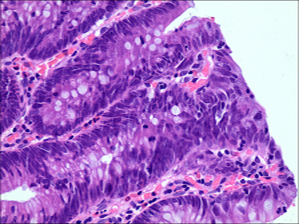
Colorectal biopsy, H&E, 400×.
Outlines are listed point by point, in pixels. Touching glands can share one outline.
Glands:
0,58 58,53 123,0 0,0
295,187 268,134 264,109 230,57 218,24 193,17 164,32 191,0 145,9 111,27 36,89 25,118 39,134 61,134 190,47 218,40 218,62 206,79 158,86 152,99 139,90 105,112 112,118 88,136 0,151 0,223 68,223 79,204 118,198 156,181 200,138 209,146 222,146 226,139 267,142 283,182 222,198 188,194 162,200 132,223 271,223 290,204
6,70 0,71 0,133 12,123 19,111 14,81
Impression: low-grade intraepithelial neoplasia.